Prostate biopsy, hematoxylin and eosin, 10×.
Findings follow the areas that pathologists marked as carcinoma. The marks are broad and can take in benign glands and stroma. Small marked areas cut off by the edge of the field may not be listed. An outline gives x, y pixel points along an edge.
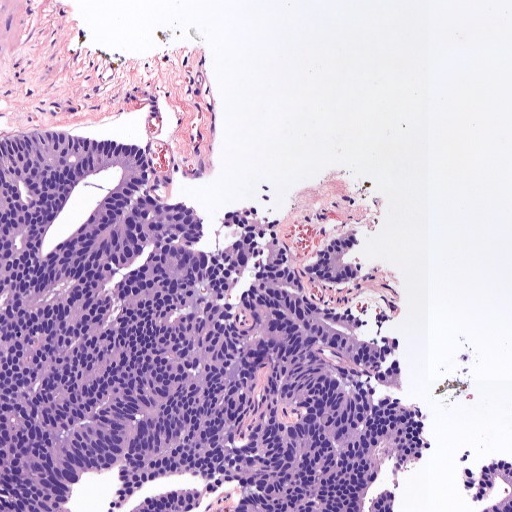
Diagnosis: adenocarcinoma
Gleason pattern 4: about 50% of the tissue
Cribriform glands are present.
Pattern 4:
(106, 127) (0, 138) (0, 511) (50, 511) (171, 445) (225, 448) (296, 358) (287, 317) (179, 284) (196, 217)